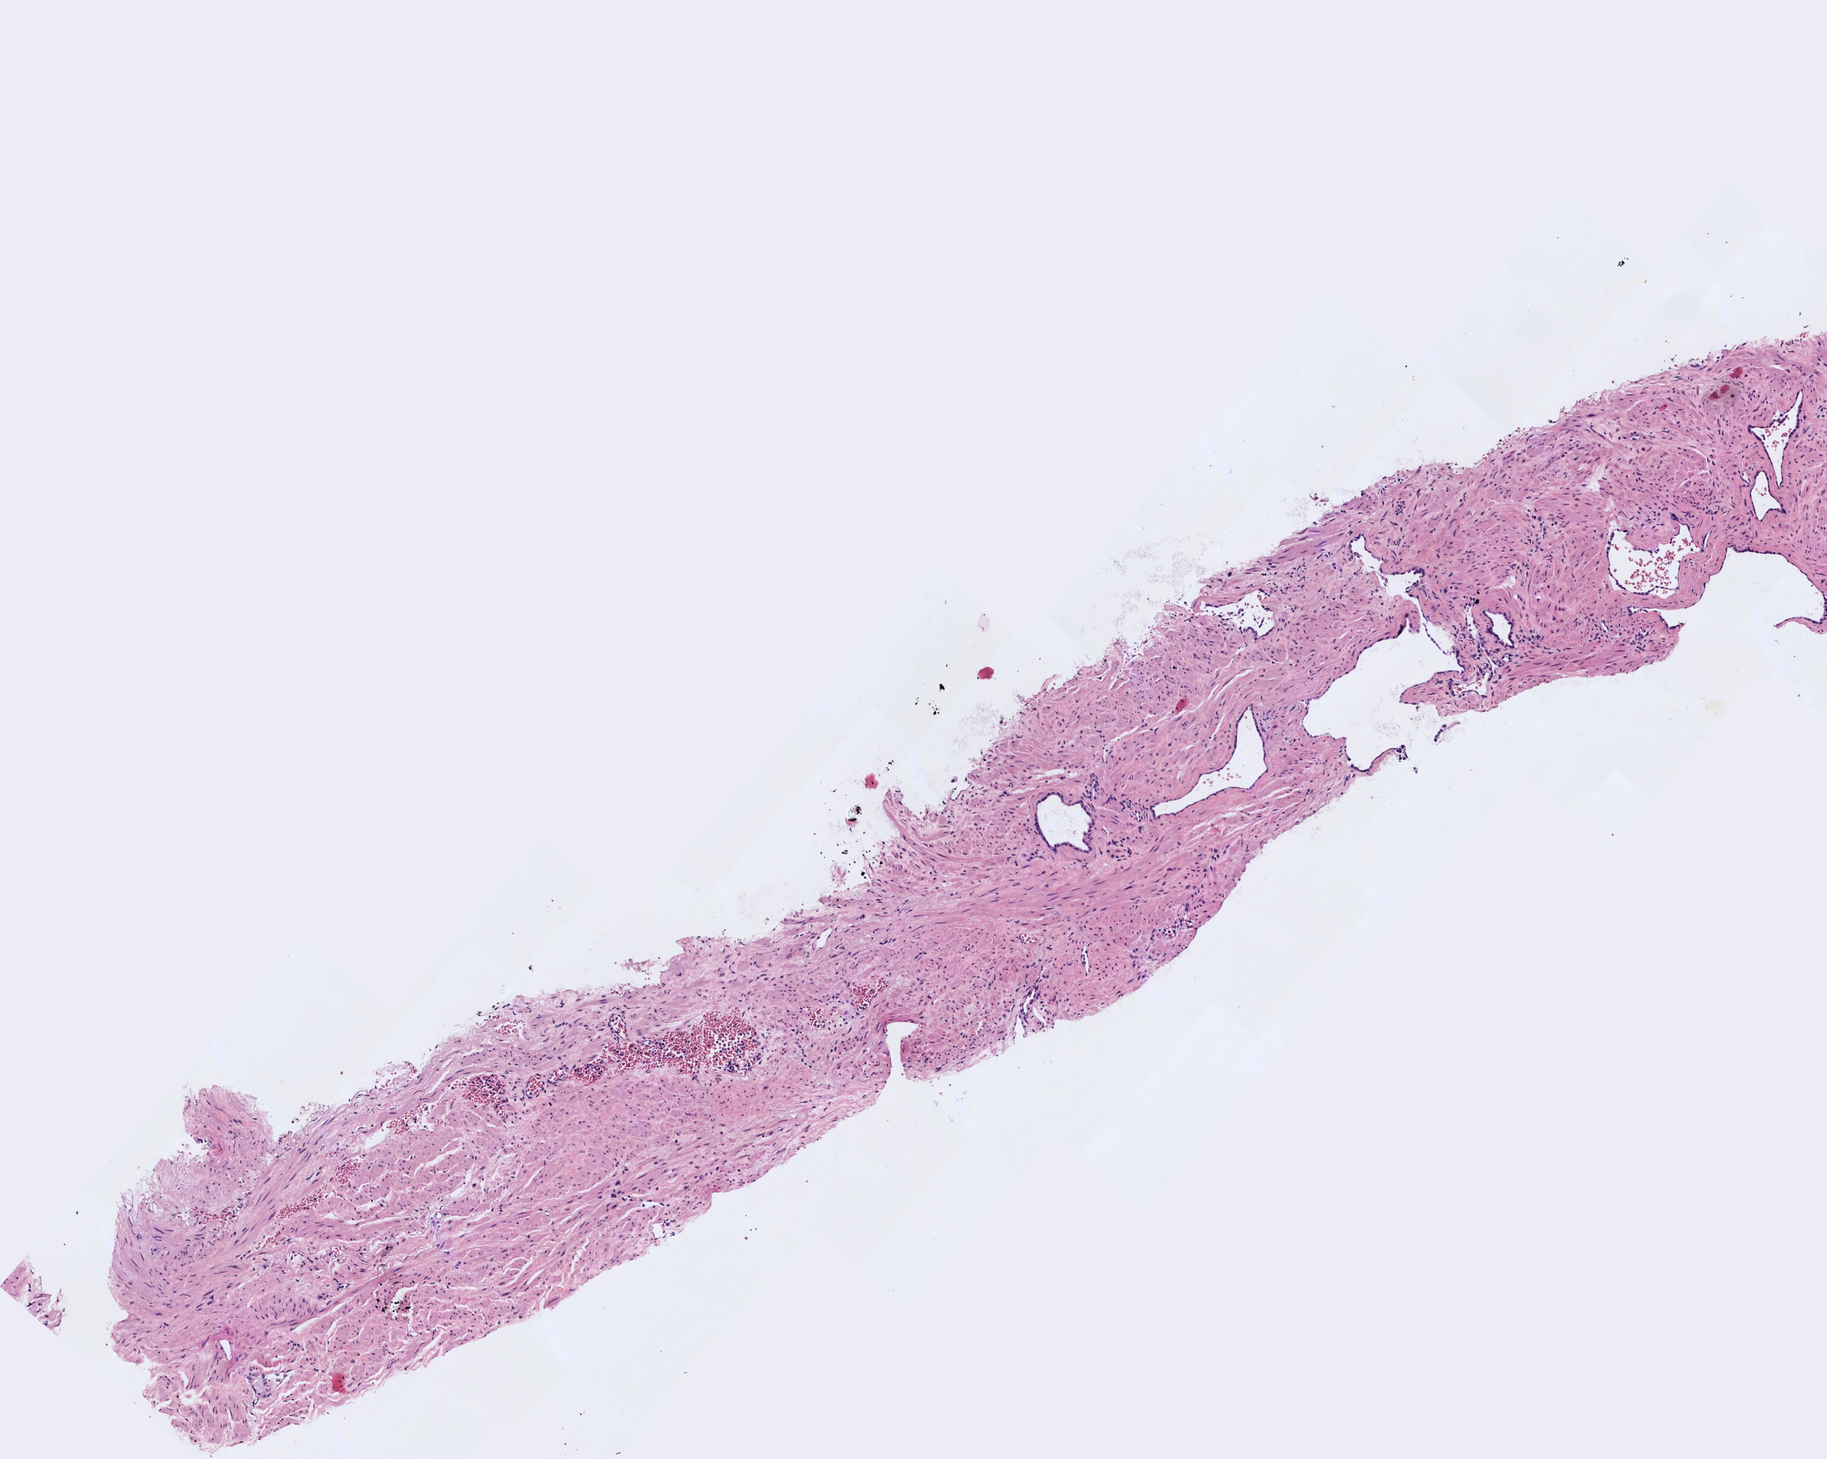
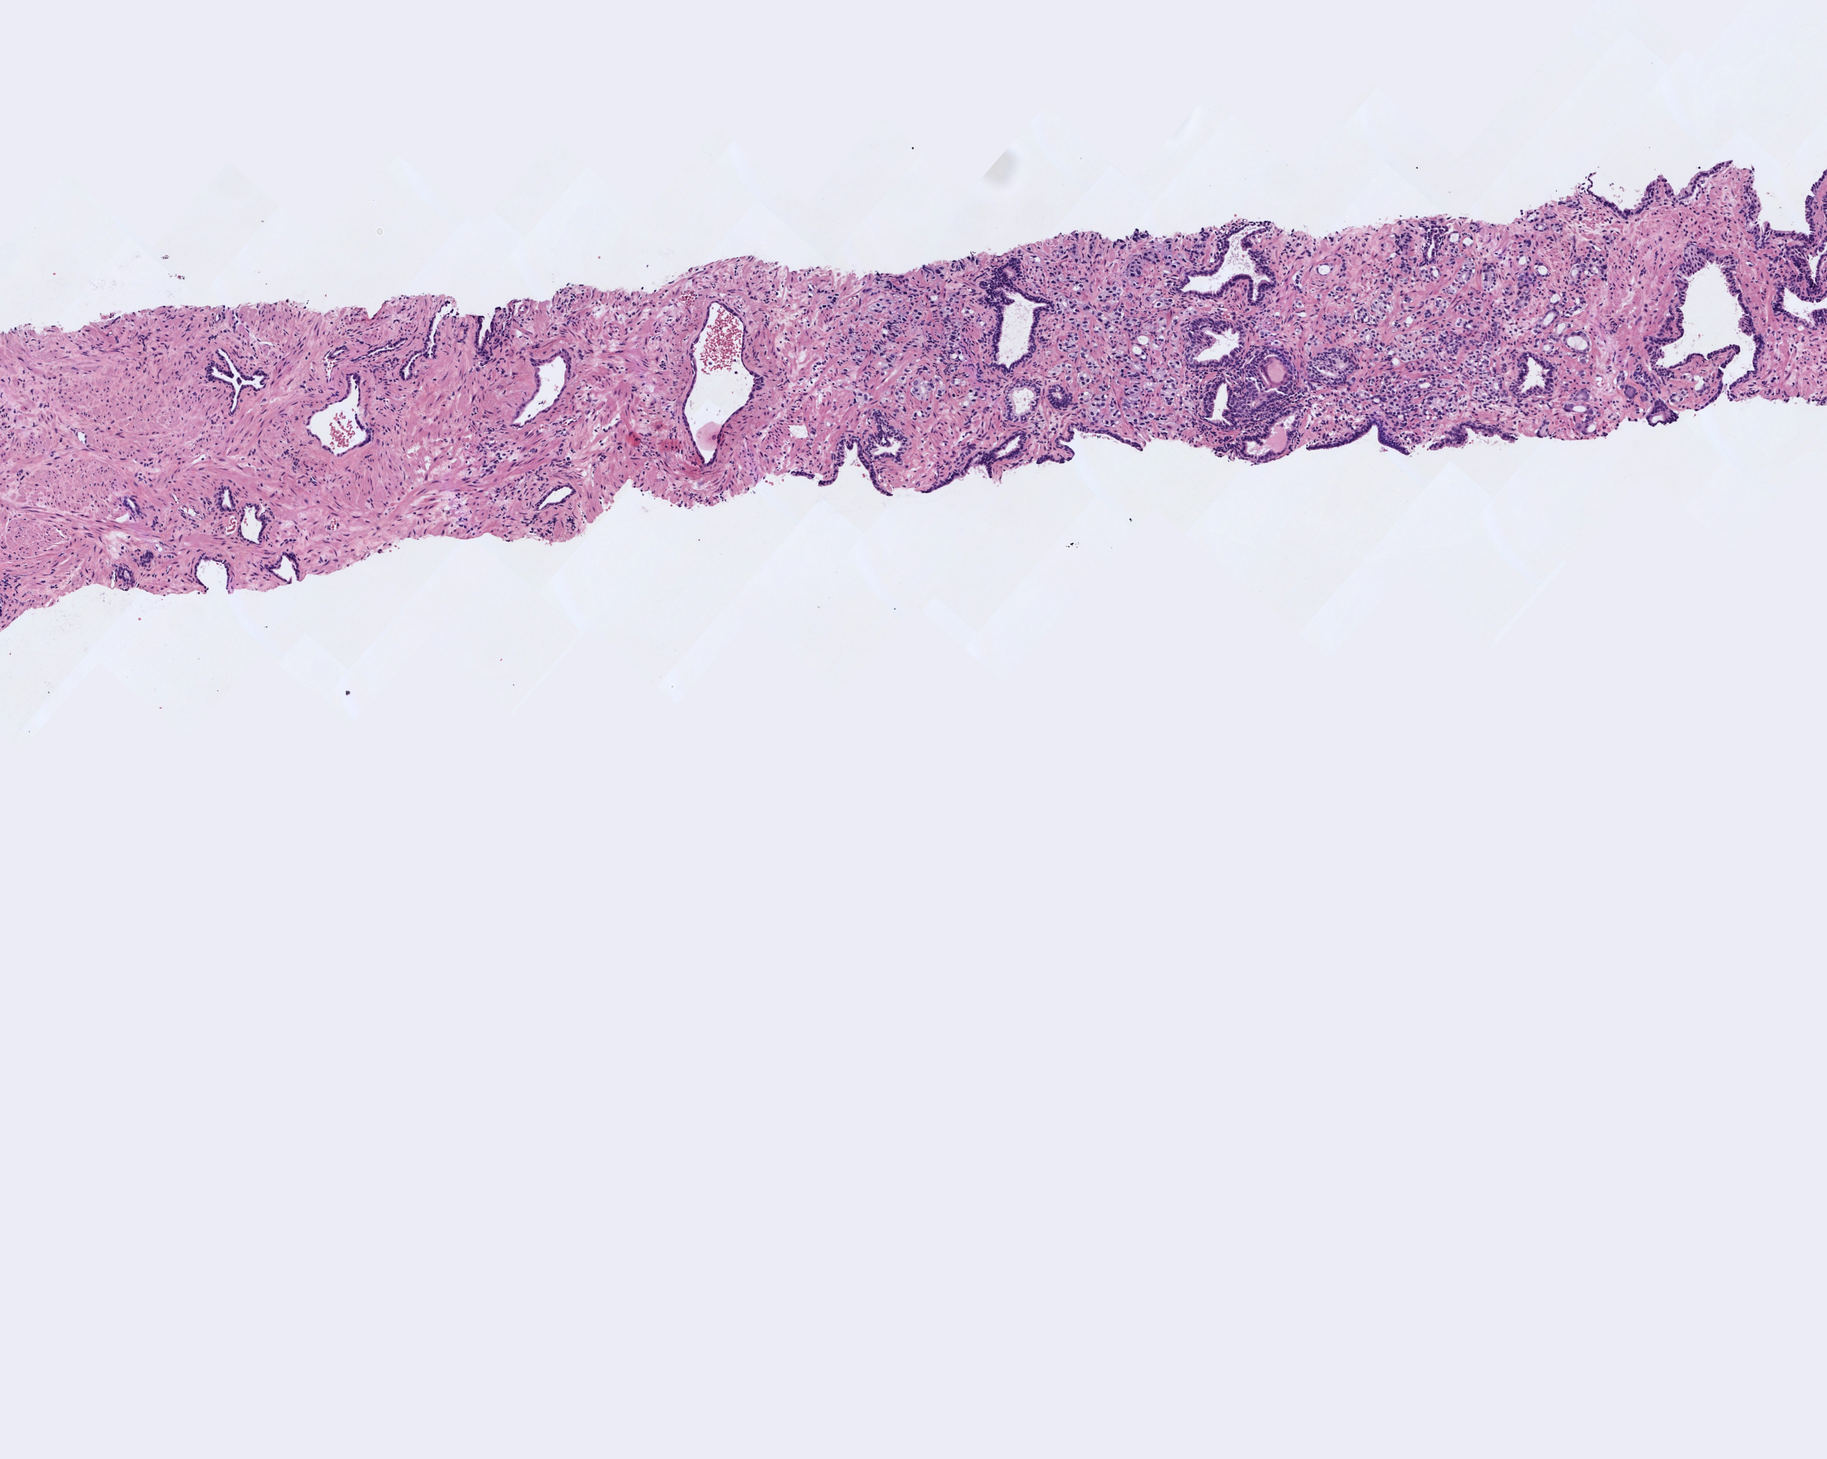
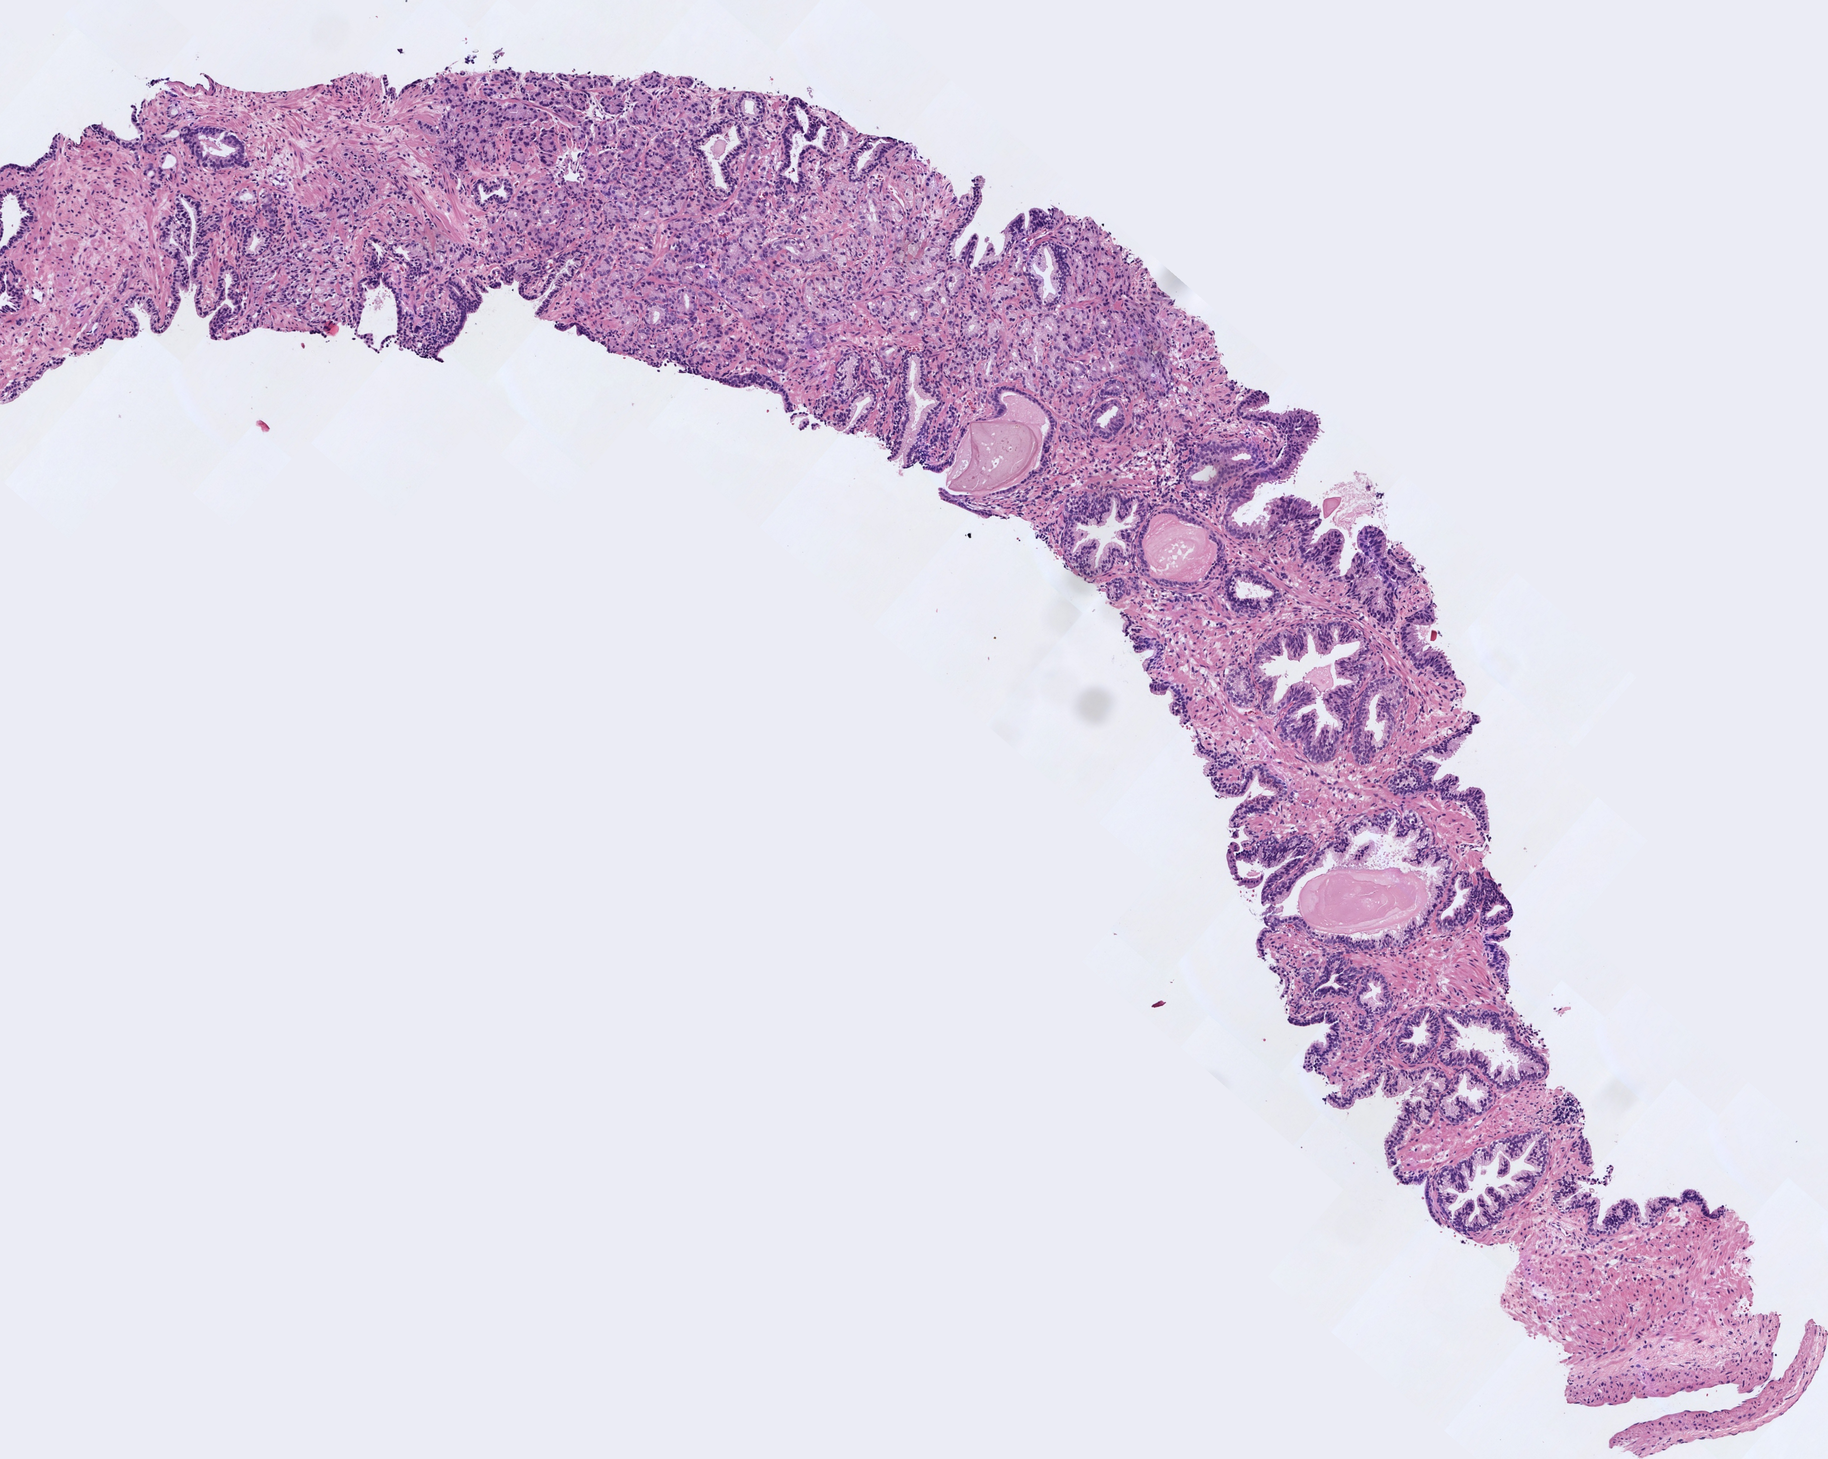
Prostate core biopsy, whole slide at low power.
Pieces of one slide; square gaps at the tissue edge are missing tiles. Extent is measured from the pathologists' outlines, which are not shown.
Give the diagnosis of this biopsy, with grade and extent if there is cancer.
Prostatic adenocarcinoma, Gleason score 4+5=9, grade group 5.
Carcinoma involves about 10% of the tissue.